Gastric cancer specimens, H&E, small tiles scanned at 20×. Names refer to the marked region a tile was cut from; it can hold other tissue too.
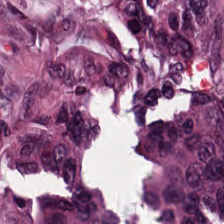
Tissue class: tumor epithelium.